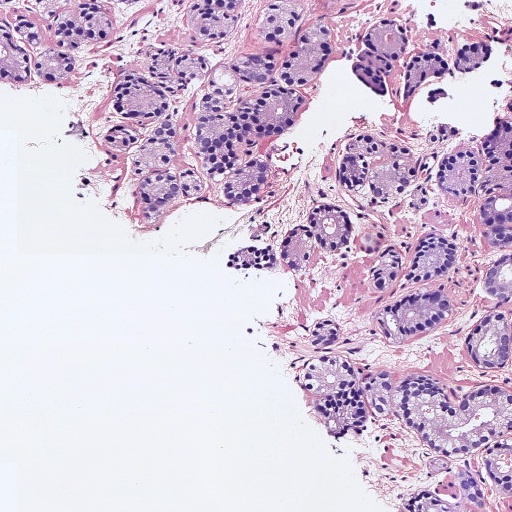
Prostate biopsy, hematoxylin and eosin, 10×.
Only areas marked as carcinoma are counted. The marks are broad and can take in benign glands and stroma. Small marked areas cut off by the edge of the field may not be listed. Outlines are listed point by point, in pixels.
Adenocarcinoma, Gleason pattern 3 in about 15% of the tissue.
Pattern 3:
409,229 364,263 374,334 396,351 451,340 468,378 453,387 420,361 407,361 400,370 399,432 423,459 475,462 477,478 511,508 511,250 486,259 448,223